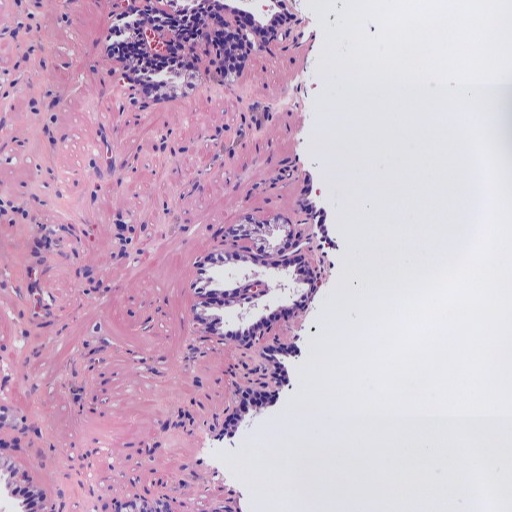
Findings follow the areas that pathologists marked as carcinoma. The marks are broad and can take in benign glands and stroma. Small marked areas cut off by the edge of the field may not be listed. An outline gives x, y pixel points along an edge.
Prostate needle biopsy, H&E, 10×.
Benign prostatic tissue; no carcinoma.